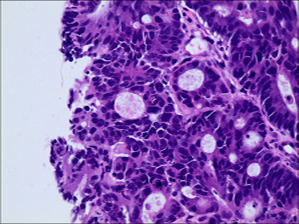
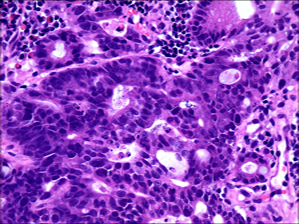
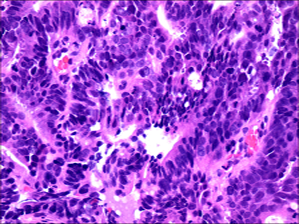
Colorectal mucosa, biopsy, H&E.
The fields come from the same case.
Impression: colorectal adenocarcinoma.